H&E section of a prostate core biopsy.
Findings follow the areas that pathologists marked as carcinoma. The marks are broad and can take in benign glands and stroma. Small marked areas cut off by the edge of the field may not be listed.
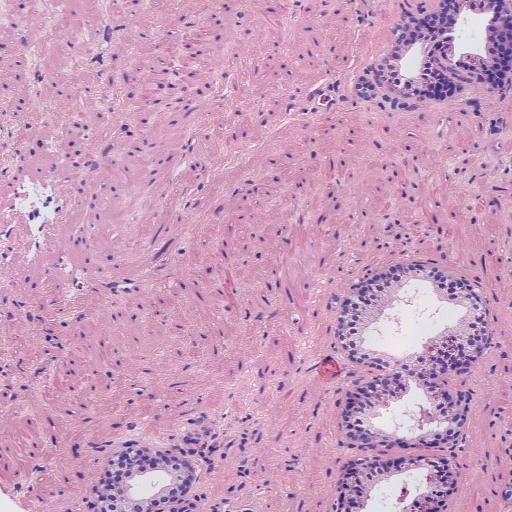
Benign prostatic tissue; no carcinoma.